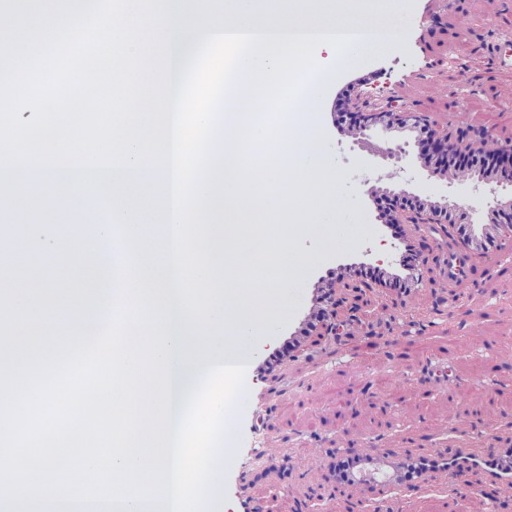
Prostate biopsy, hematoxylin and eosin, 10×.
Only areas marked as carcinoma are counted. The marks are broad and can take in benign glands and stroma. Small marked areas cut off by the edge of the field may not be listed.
Benign prostatic tissue; no carcinoma.